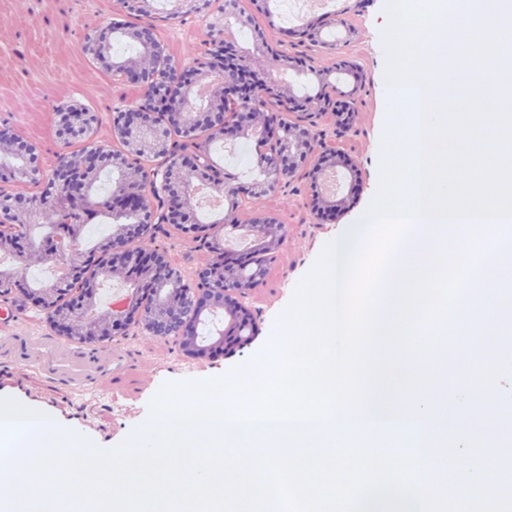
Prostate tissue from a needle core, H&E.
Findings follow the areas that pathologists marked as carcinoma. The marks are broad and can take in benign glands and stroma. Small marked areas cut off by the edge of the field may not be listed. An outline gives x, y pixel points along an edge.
Adenocarcinoma of the prostate, Gleason pattern 4 in about 80% of the tissue.
No cribriform glands.
Pattern 4:
0,0 0,288 21,291 52,340 98,346 145,311 188,356 251,343 260,307 243,297 288,222 228,208 299,172 315,224 365,196 349,153 324,144 356,128 370,86 355,64 309,60 358,44 342,19 369,0 303,0 294,23 277,22 273,0